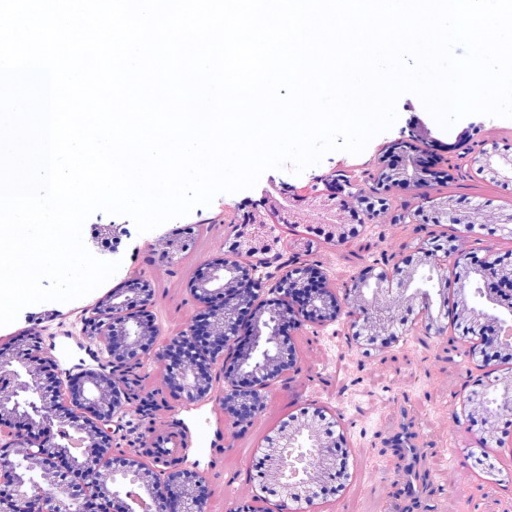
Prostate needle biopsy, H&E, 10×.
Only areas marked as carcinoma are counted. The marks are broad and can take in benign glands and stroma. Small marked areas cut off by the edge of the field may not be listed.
Prostatic adenocarcinoma, Gleason pattern 3 in about 85% of the tissue.